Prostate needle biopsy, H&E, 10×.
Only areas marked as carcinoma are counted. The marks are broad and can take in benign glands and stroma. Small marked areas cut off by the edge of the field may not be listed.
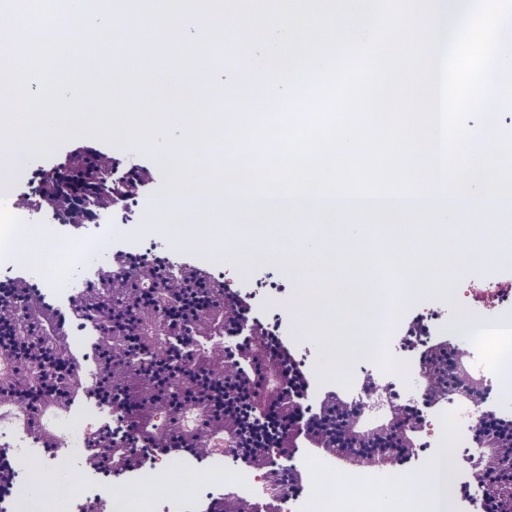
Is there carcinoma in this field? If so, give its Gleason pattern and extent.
Yes: adenocarcinoma, Gleason pattern 4.
Pattern 4 in about 15% of the tissue.
Cribriform pattern: absent.